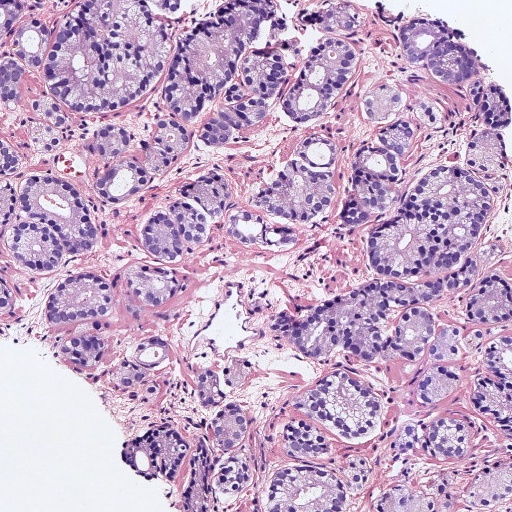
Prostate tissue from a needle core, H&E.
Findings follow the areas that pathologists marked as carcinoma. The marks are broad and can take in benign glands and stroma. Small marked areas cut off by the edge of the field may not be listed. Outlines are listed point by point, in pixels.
Adenocarcinoma, Gleason pattern 3 in about 10% and pattern 4 in under 5% of the tissue.
Pattern 3:
(0, 125) (0, 325) (40, 343) (68, 329) (167, 318) (201, 303) (199, 280) (187, 268) (135, 259) (119, 248) (130, 213) (158, 180) (141, 156) (84, 174) (43, 169) (29, 143)
Pattern 4:
(49, 37) (52, 72) (71, 98) (112, 99) (138, 92) (171, 69) (187, 17) (166, 0) (68, 0)